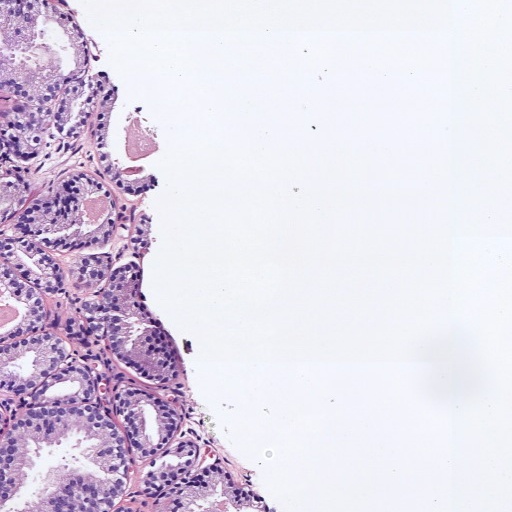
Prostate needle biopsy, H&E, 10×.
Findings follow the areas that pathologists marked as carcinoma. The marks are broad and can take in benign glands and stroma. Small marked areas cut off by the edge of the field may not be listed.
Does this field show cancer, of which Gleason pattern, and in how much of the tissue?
Yes: adenocarcinoma, Gleason pattern 3.
Pattern 3 in nearly all of the tissue.